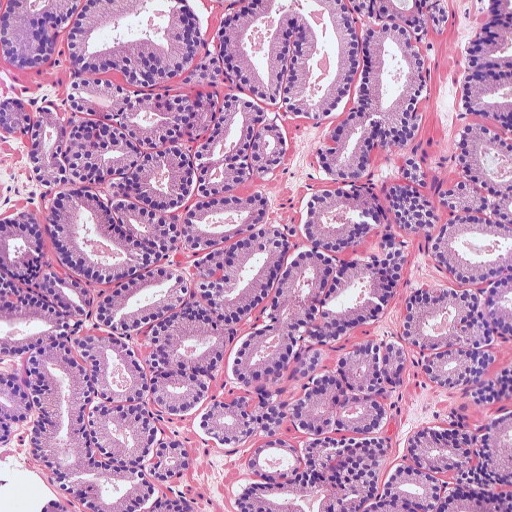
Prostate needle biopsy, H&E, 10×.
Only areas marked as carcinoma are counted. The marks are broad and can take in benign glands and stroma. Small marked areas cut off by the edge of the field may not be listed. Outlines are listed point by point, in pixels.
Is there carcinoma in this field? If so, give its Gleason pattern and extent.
Yes: adenocarcinoma of the prostate, Gleason pattern 3.
Pattern 3 in nearly all of the tissue.
Pattern 3:
0,0 0,428 68,506 511,511 511,0